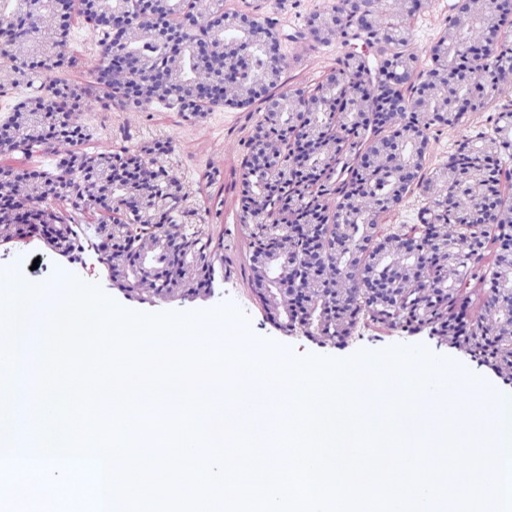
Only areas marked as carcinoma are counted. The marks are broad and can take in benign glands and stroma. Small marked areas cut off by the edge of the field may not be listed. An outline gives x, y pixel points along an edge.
Prostate biopsy, hematoxylin and eosin, 10×.
Adenocarcinoma of the prostate, Gleason pattern 4 in nearly all of the tissue.
No cribriform glands.
Pattern 4:
0,0 0,261 27,247 32,278 61,258 151,309 238,290 300,353 427,338 511,389 511,0